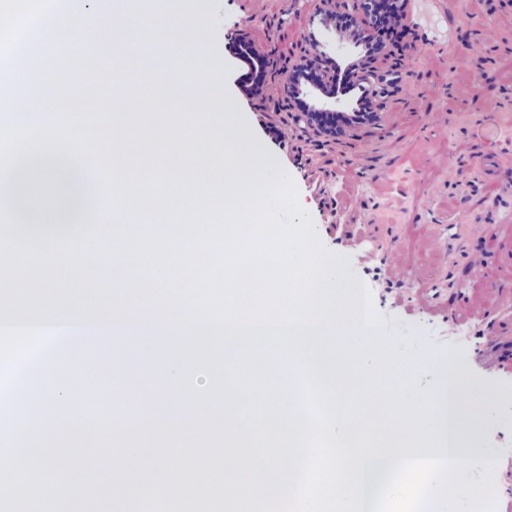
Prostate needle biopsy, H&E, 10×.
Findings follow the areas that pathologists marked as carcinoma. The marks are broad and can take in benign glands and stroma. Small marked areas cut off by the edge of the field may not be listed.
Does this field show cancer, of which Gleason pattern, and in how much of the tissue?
No carcinoma. Benign prostate.